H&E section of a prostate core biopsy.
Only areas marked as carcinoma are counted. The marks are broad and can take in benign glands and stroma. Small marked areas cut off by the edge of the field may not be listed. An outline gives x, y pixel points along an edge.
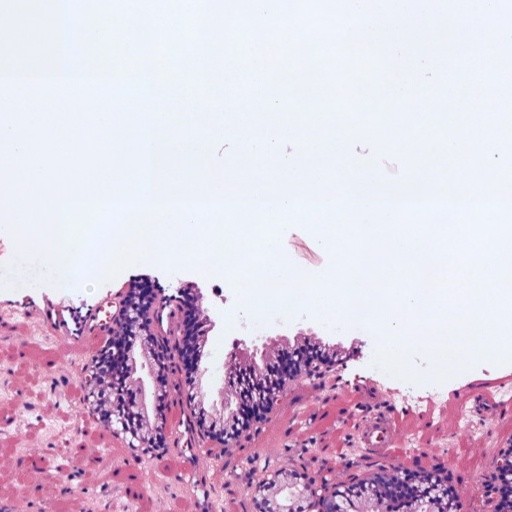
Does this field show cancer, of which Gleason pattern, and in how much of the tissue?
No carcinoma. Benign prostate.